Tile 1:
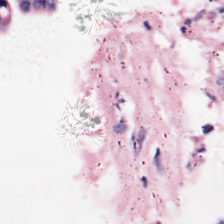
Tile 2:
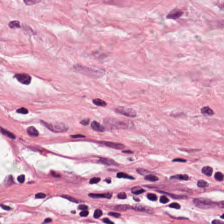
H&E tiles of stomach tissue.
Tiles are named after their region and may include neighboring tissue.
Tile 1: mucus.
Tile 2: stroma.